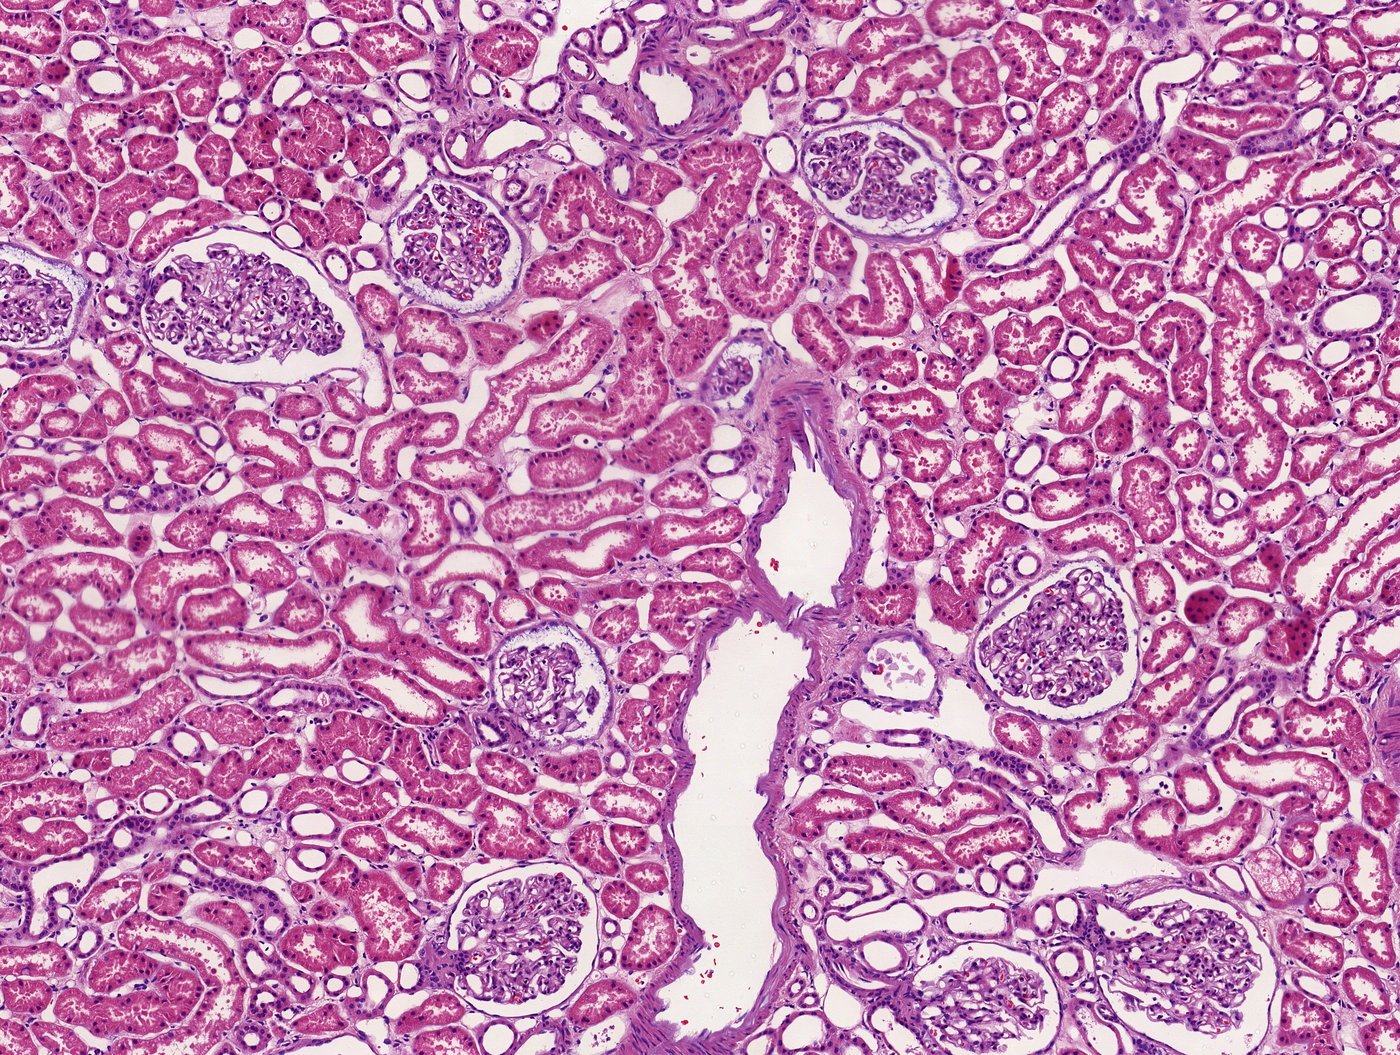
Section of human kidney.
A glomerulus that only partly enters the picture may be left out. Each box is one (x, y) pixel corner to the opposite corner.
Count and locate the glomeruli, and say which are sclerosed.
9 glomeruli, none sclerosed.
Normal:
- (0, 247) to (84, 354) (cut by the edge)
- (133, 226) to (373, 391)
- (384, 174) to (527, 315)
- (431, 855) to (605, 1026)
- (485, 617) to (613, 751)
- (801, 119) to (962, 250)
- (908, 939) to (1064, 1054) (cut by the edge)
- (956, 556) to (1146, 729)
- (1077, 883) to (1281, 1054) (cut by the edge)